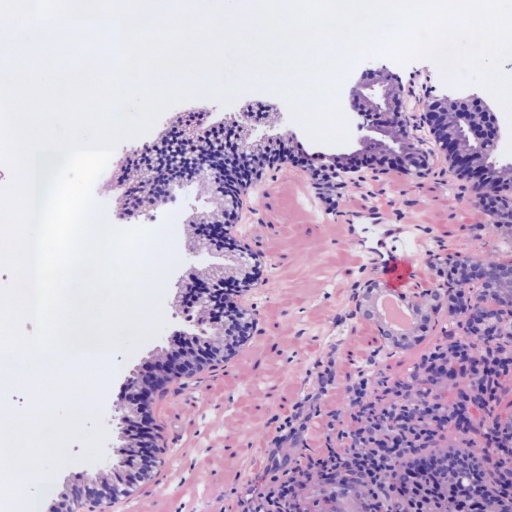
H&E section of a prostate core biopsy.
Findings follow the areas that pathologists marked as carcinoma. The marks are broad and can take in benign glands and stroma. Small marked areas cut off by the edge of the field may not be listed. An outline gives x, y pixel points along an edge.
Diagnosis: adenocarcinoma
Gleason pattern 3: about 5% of the tissue
Pattern 3:
510,192 480,189 474,196 474,202 483,213 497,219 507,229 508,253 497,268 489,269 481,257 447,247 431,256 442,281 441,287 428,288 416,296 389,283 363,285 364,310 389,343 402,350 415,350 437,335 442,318 450,316 455,320 467,316 462,329 473,342 494,337 511,351